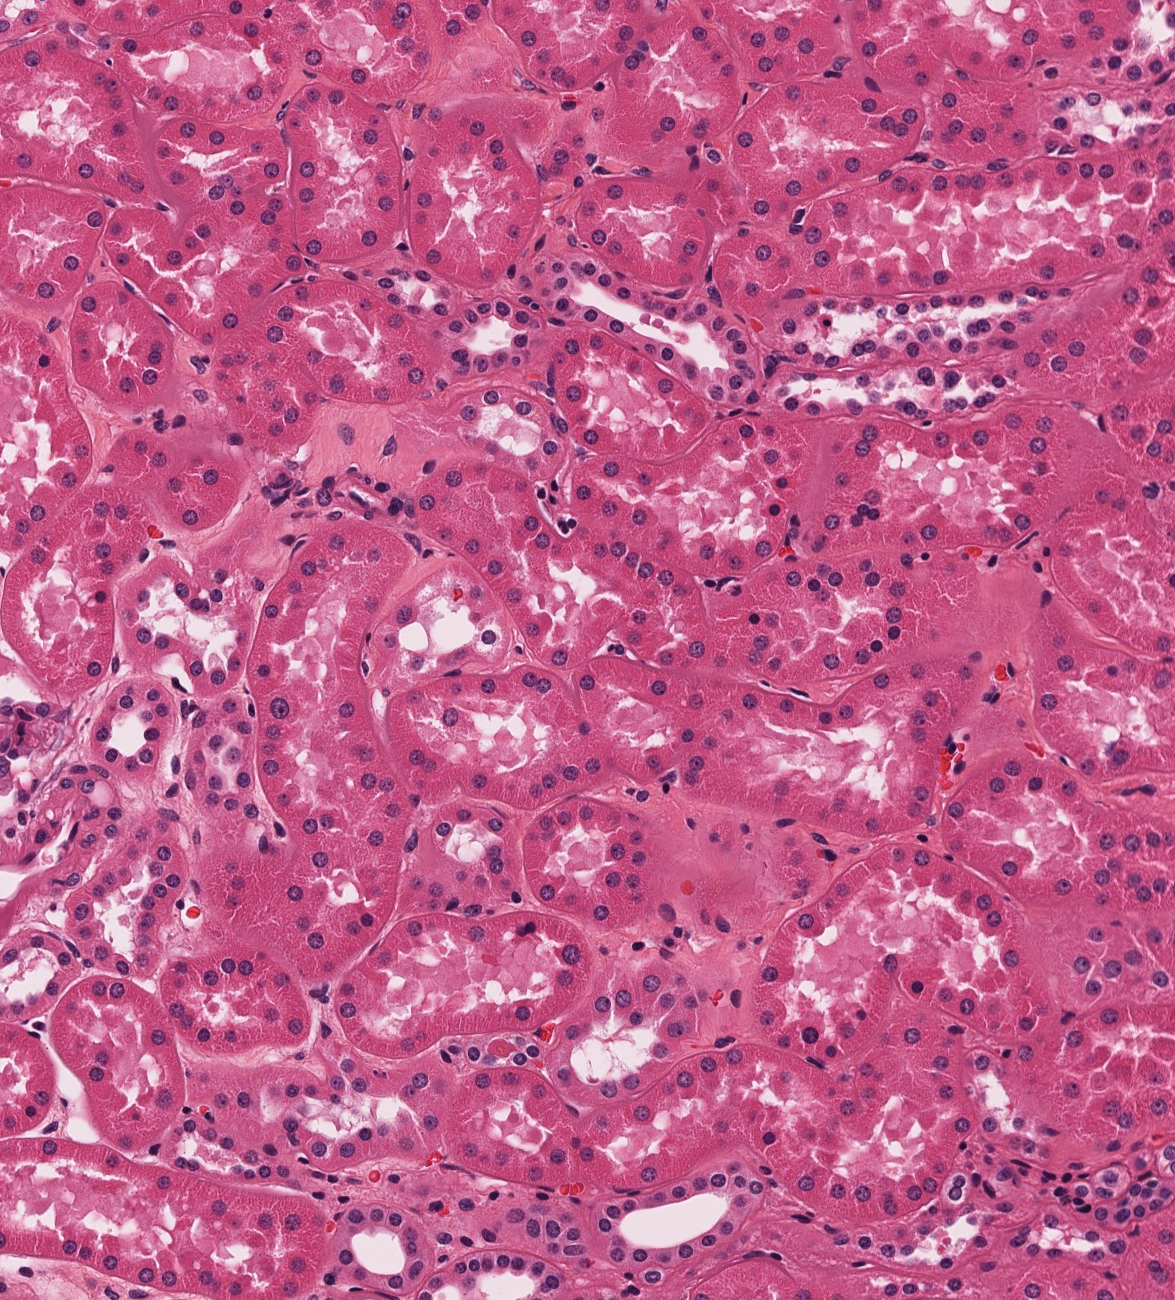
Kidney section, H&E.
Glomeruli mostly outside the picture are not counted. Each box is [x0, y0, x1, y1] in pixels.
No glomeruli in this field.